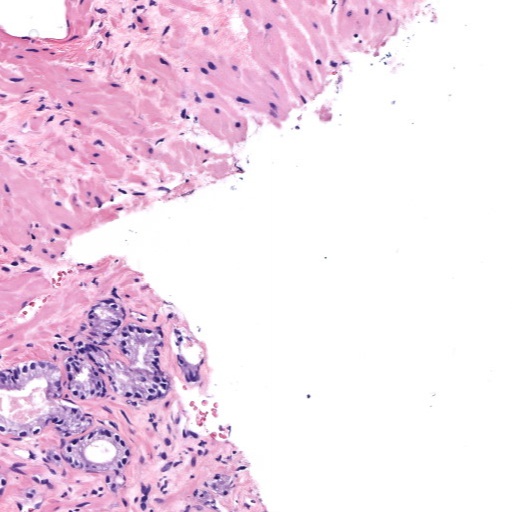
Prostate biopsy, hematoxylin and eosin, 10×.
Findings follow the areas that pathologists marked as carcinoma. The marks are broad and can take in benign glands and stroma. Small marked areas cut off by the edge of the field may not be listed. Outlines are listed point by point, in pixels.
Diagnosis: adenocarcinoma of the prostate
Gleason pattern 3: about 15% of the tissue
Pattern 3:
101,297 97,300 109,300 91,319 85,313 89,331 74,341 72,354 55,362 24,357 10,368 0,367 0,435 31,439 51,424 60,436 61,459 88,475 111,476 131,462 121,434 97,424 78,401 92,403 110,396 136,411 164,401 173,386 160,360 162,328 129,325 118,298